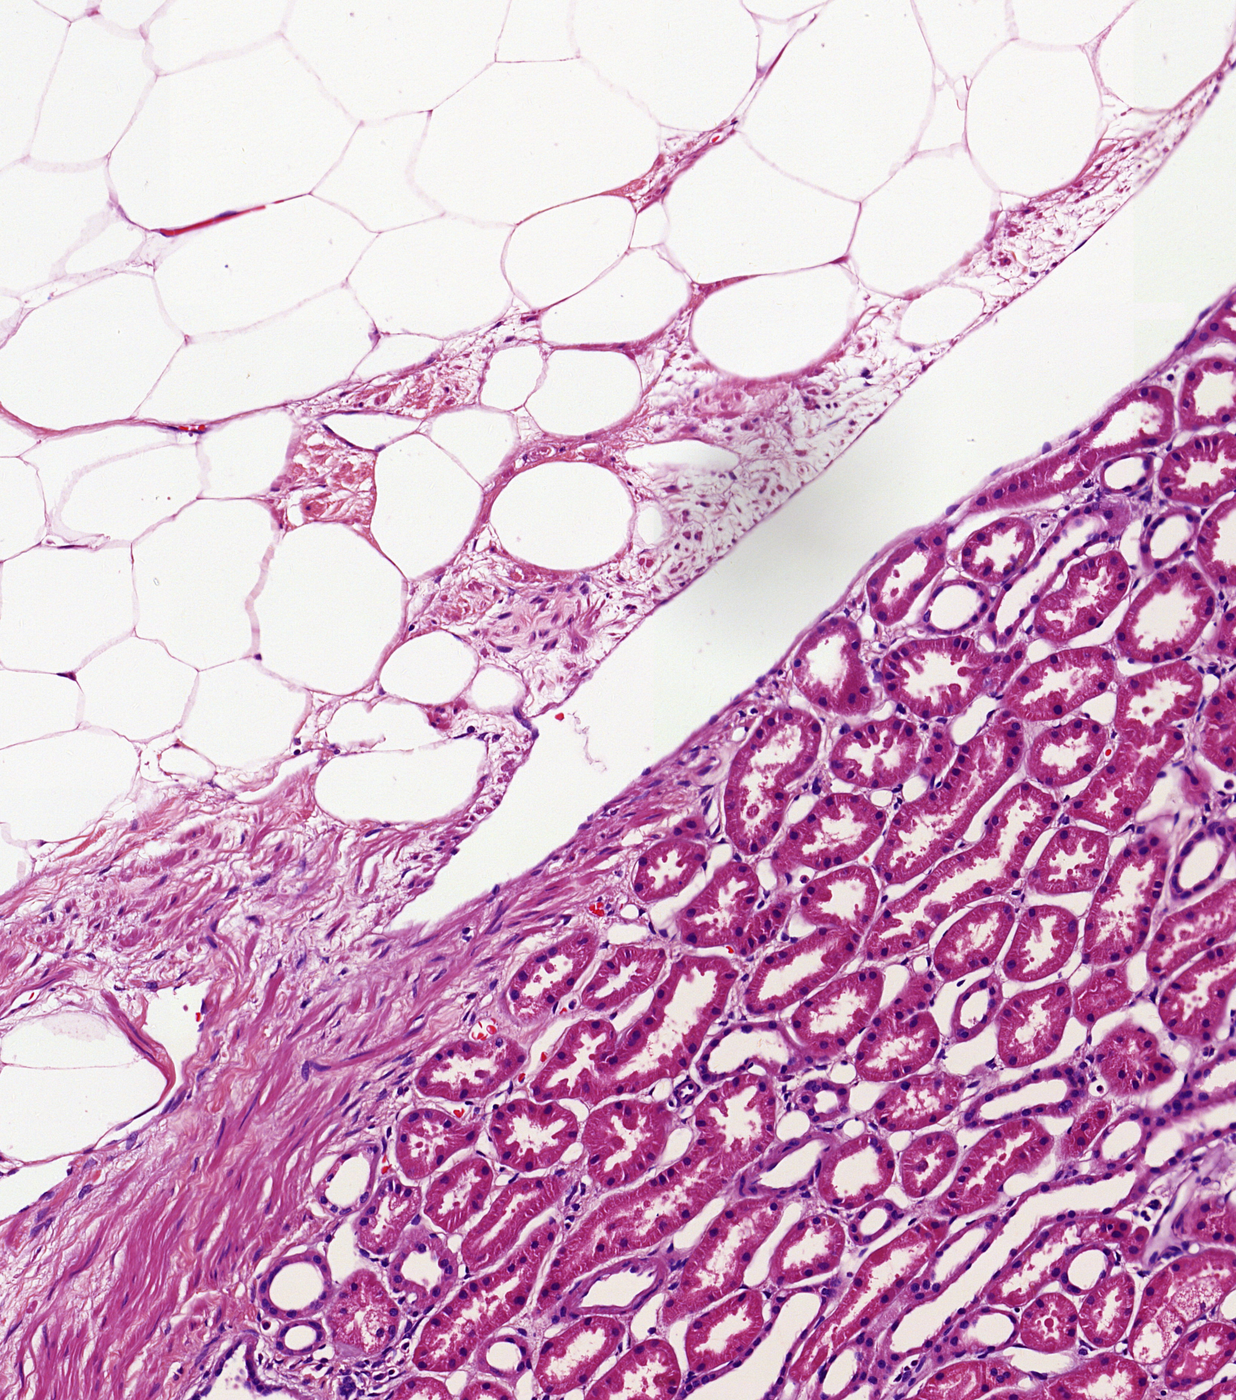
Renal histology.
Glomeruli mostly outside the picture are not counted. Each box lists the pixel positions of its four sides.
No whole glomerulus in this field.